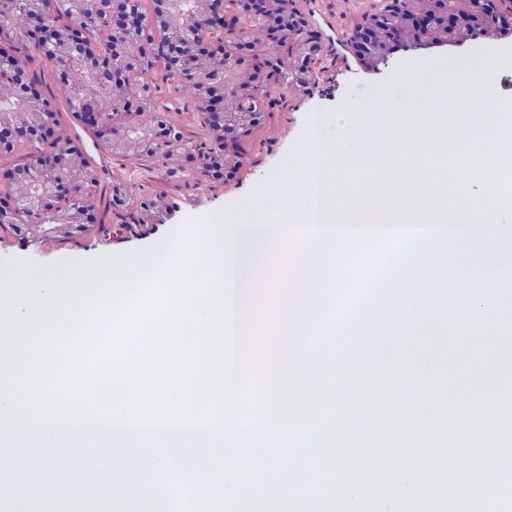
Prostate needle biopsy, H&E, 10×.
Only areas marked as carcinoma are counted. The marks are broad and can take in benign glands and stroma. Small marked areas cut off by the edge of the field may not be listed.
Diagnosis: adenocarcinoma of the prostate
Gleason pattern 4: about 85% of the tissue
There is a cribriform component.